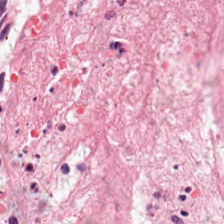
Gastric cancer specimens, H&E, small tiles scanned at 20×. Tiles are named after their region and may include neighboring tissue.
Region of debris.
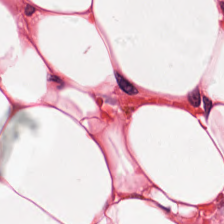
Region of adipose tissue.
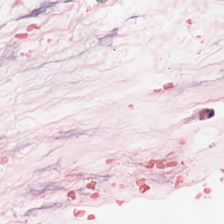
Region of mucin.
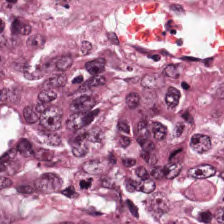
Region of tumor epithelium.
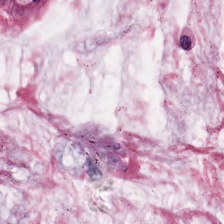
Region of mucin.
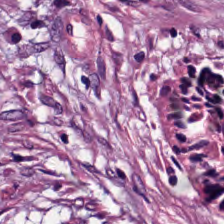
Region of stroma.
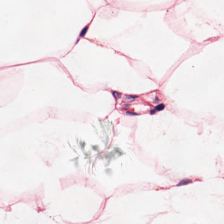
Region of adipose tissue.
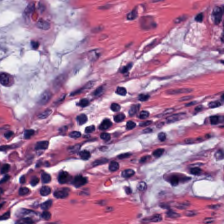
Region of smooth muscle.